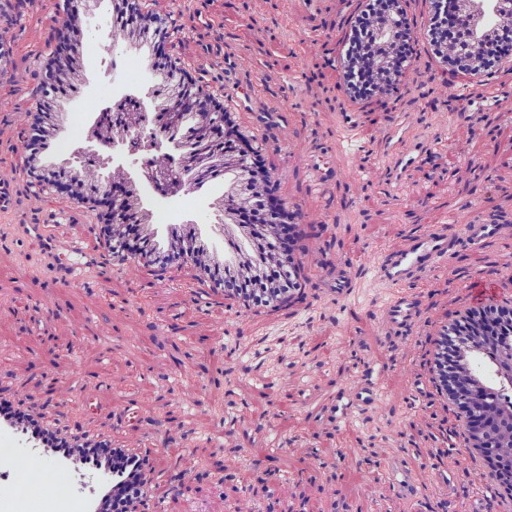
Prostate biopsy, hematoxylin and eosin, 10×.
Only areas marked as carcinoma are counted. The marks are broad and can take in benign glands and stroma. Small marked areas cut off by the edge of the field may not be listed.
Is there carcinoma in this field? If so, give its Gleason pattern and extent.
No carcinoma. Benign prostate.